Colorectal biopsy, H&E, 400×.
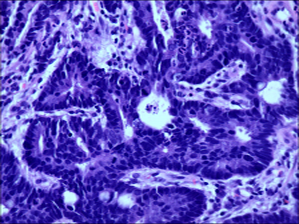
Impression: adenocarcinoma.